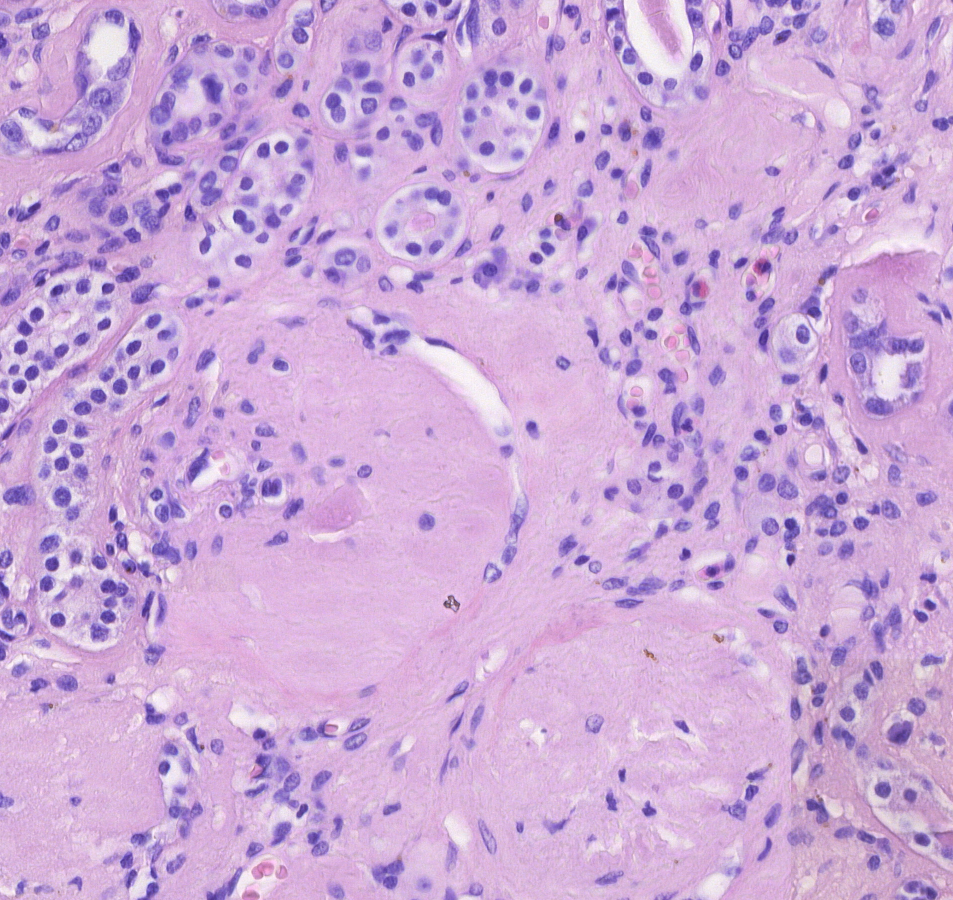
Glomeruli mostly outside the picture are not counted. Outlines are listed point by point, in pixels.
Renal histology, H&E.
No glomeruli in this field.